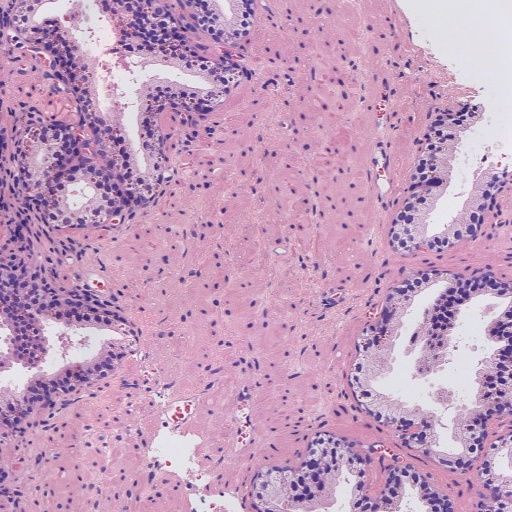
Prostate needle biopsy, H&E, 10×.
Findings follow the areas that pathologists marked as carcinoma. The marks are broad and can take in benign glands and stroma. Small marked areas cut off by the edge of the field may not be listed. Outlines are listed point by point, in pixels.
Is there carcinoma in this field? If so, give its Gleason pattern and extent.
No carcinoma. Benign prostate.